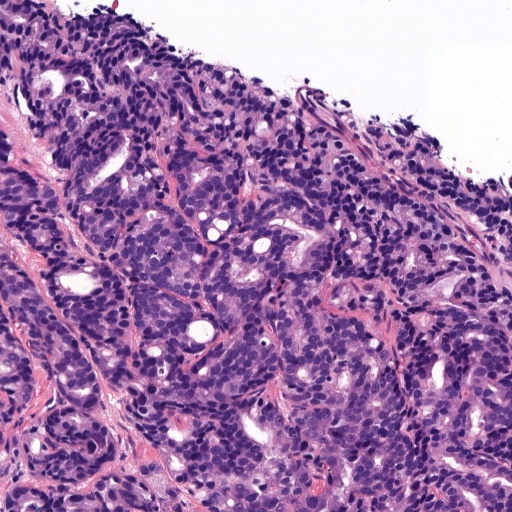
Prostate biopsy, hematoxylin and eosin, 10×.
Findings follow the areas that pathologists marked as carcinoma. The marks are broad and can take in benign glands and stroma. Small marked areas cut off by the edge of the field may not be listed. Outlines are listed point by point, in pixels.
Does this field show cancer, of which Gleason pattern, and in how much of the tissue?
Yes: adenocarcinoma of the prostate, Gleason pattern 4.
Pattern 4 in about 50% of the tissue.
Pattern 4:
0,225 0,471 10,438 37,394 39,368 63,404 34,426 26,444 30,470 41,480 64,479 83,490 120,456 120,446 95,413 102,401 98,368 52,296 5,245
27,49 15,95 33,144 51,152 71,235 126,281 145,382 126,389 117,415 191,472 180,496 211,511 453,511 389,350 355,320 313,316 310,293 336,256 321,208 297,192 242,200 236,153 192,158 173,143 161,166 150,143 162,100 150,85 107,92 80,61